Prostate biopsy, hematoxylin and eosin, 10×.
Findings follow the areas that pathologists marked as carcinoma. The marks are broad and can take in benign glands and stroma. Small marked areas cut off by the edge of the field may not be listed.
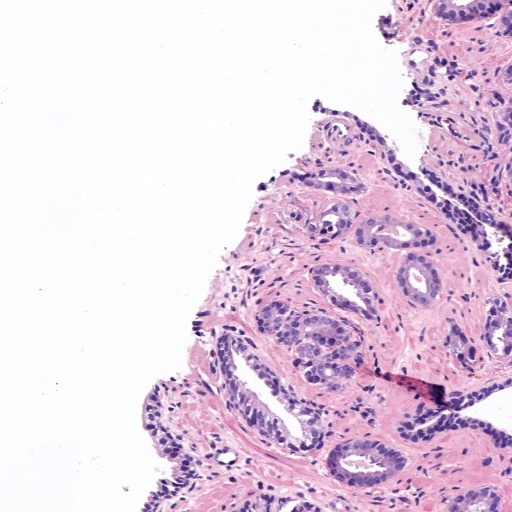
Diagnosis: prostatic adenocarcinoma
Gleason pattern 3: about 15% of the tissue
Gleason pattern 4: about 5% of the tissue